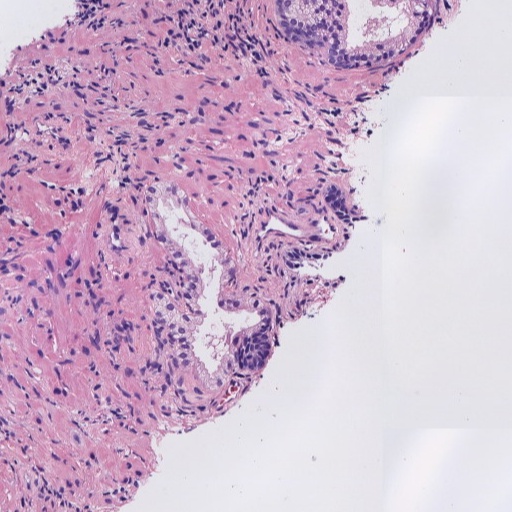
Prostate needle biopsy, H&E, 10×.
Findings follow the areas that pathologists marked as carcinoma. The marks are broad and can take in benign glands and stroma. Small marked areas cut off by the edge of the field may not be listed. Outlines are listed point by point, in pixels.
Benign prostatic tissue; no carcinoma.